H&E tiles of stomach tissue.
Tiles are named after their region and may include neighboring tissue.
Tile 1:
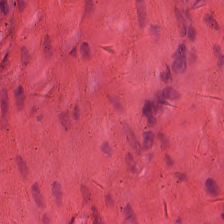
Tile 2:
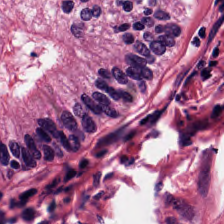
Tile 1: muscle.
Tile 2: normal mucosa.